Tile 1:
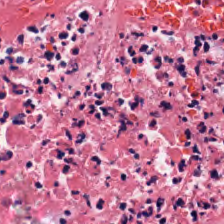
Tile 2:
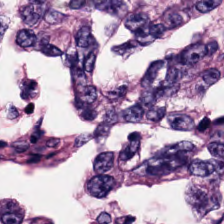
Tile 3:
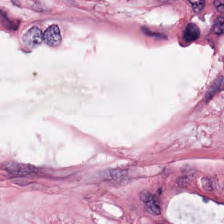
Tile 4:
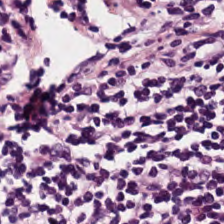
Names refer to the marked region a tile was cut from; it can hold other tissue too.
Tiles from H&E slides of gastric cancer.
Tile 1: debris.
Tile 2: tumor epithelium.
Tile 3: mucus.
Tile 4: lymphocyte aggregate.